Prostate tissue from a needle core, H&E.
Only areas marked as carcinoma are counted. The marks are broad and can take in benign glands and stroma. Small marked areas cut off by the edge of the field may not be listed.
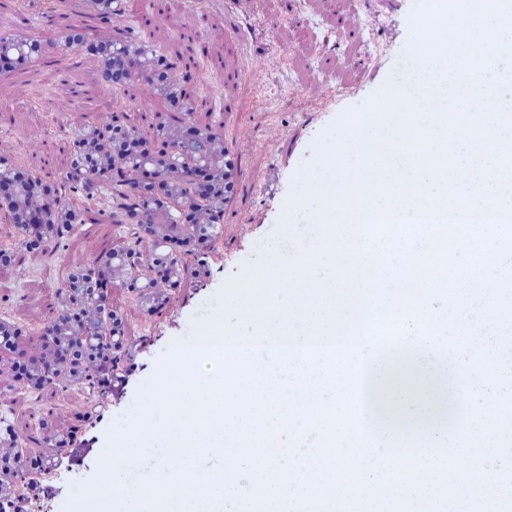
Diagnosis: prostatic adenocarcinoma
Gleason pattern 4: nearly all of the tissue
No cribriform glands.